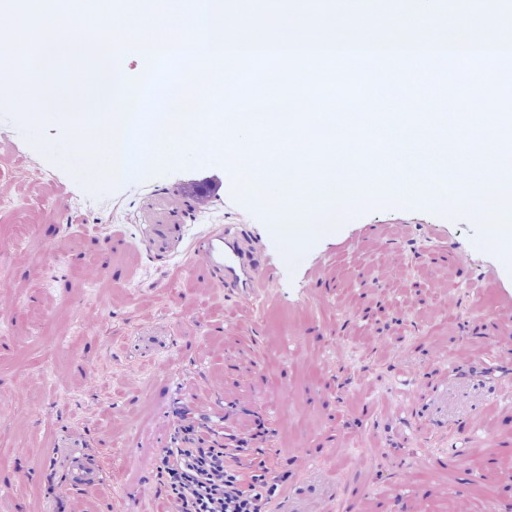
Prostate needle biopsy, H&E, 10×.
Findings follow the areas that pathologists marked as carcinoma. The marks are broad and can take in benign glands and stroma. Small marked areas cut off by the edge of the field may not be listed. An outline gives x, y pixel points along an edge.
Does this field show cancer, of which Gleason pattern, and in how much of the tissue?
Benign prostatic tissue; no carcinoma.